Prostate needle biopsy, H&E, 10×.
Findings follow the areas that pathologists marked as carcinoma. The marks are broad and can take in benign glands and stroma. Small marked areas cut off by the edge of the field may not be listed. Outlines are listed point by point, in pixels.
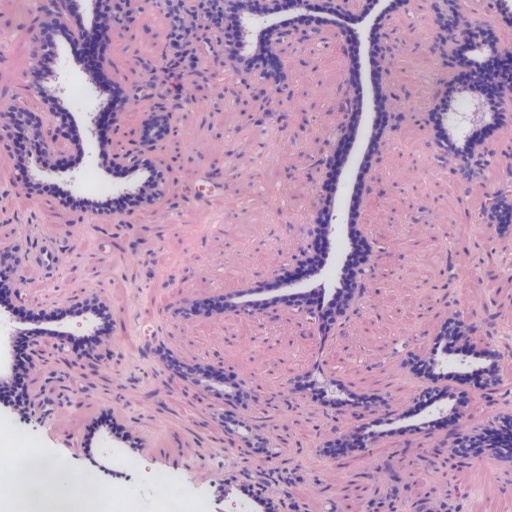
No carcinoma. Benign prostate.